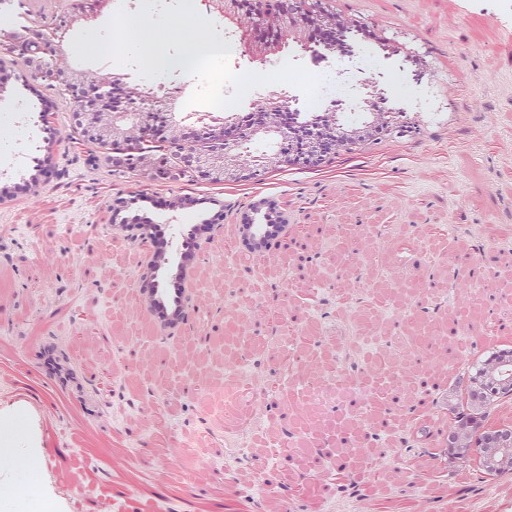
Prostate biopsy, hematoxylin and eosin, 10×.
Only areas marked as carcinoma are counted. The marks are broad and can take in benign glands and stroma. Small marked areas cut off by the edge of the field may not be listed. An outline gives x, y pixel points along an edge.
Adenocarcinoma of the prostate, Gleason pattern 4 in about 20% and pattern 3 in under 5% of the tissue.
Cribriform glands are present.
Pattern 4:
0,0 0,5 15,6 19,16 4,48 37,80 48,82 70,102 72,139 91,150 108,170 130,181 164,187 238,187 278,172 329,167 397,136 423,141 443,136 458,120 460,92 453,69 414,38 352,1 287,0 255,6 248,0 197,0 207,14 218,15 236,30 237,56 231,65 237,71 244,65 272,67 278,55 290,54 295,62 306,60 316,69 332,65 340,78 346,73 346,62 356,57 358,45 371,44 386,62 408,72 417,87 437,88 432,115 392,105 385,74 365,73 360,66 355,81 360,88 359,107 347,107 336,95 320,112 303,112 296,92 270,88 253,96 245,111 182,109 181,98 191,84 177,68 171,80 139,85 132,82 128,70 71,63 67,35 78,24 99,20 117,0
511,348 495,345 477,356 471,363 469,371 458,375 435,402 436,408 444,410 453,421 445,447 437,453 427,451 422,441 432,435 432,430 429,426 422,425 412,434 416,440 400,453 402,462 423,457 430,460 441,458 459,460 466,456 475,440 476,443 479,433 485,427 495,407 511,392
Pattern 3:
511,426 504,426 497,431 484,430 480,433 476,444 479,454 477,464 480,471 495,477 504,476 511,472